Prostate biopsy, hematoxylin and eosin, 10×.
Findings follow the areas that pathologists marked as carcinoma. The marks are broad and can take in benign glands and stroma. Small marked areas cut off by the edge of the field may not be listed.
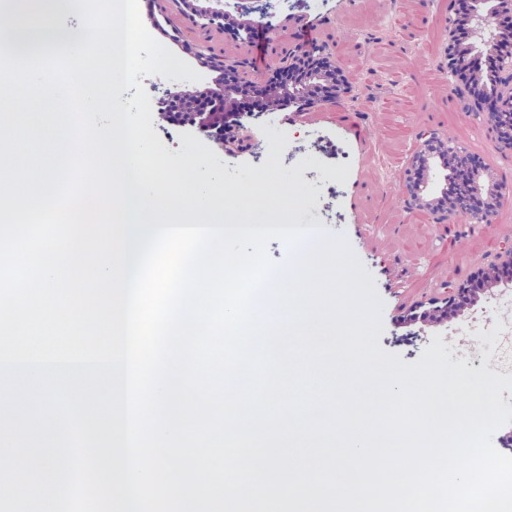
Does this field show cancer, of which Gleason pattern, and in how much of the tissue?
Benign prostatic tissue; no carcinoma.